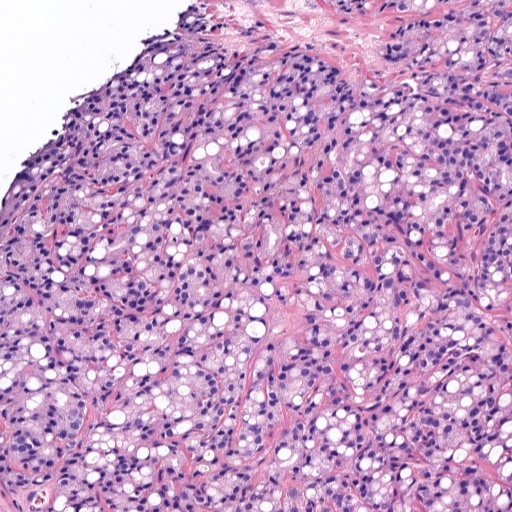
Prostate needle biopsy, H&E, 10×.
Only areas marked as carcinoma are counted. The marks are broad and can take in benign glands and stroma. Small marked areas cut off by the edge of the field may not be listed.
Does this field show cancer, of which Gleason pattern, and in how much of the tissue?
Yes: adenocarcinoma of the prostate, Gleason pattern 4.
Pattern 4 in nearly all of the tissue.
No cribriform glands.